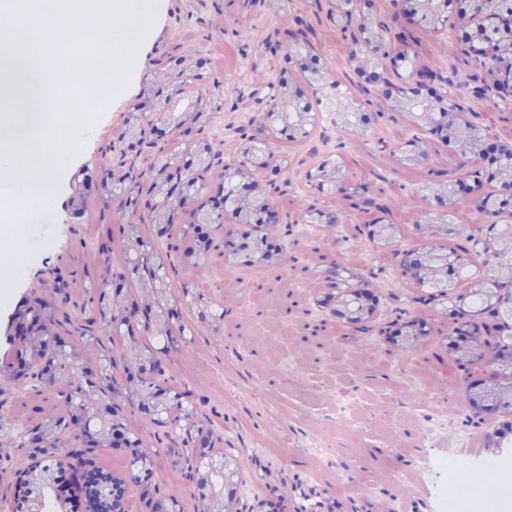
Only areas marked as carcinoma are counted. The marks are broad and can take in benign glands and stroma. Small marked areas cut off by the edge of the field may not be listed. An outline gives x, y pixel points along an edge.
Prostate tissue from a needle core, H&E.
Adenocarcinoma, Gleason pattern 4 in about 75% of the tissue.
Pattern 4:
175,0 60,216 0,409 49,404 133,511 249,511 253,443 179,360 230,323 225,268 300,252 327,327 423,352 511,430 511,0